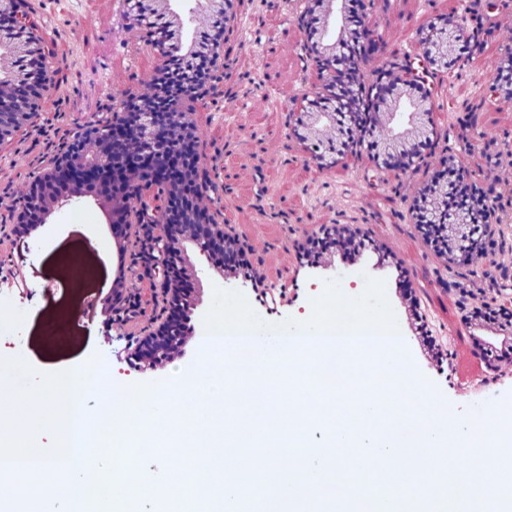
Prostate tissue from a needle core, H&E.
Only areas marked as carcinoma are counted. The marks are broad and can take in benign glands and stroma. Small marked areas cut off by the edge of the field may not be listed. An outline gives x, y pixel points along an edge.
No carcinoma. Benign prostate.